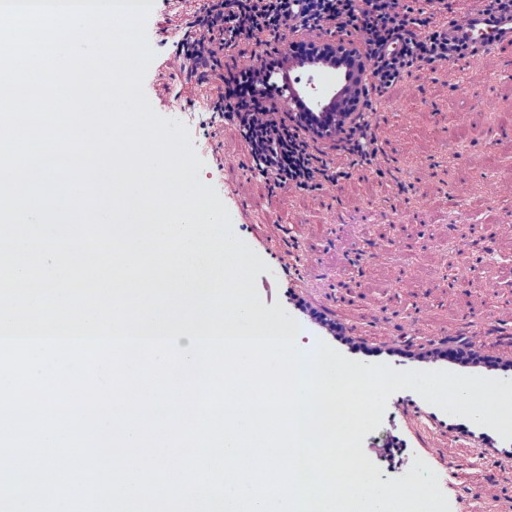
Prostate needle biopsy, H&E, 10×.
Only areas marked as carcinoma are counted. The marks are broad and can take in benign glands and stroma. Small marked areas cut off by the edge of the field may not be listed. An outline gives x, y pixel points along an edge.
Benign prostatic tissue; no carcinoma.